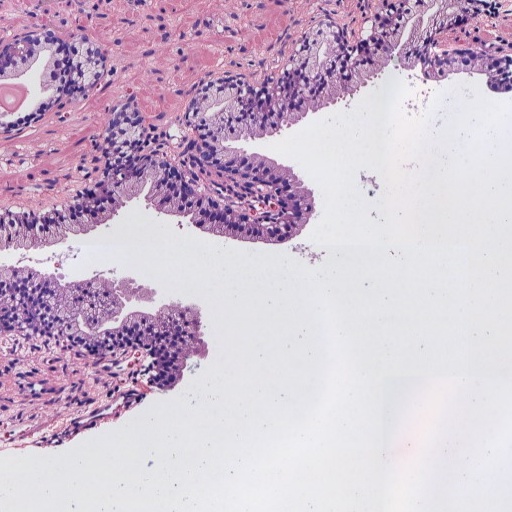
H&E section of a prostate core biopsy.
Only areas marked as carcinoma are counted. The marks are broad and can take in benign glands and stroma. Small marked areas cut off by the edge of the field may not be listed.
Benign prostatic tissue; no carcinoma.